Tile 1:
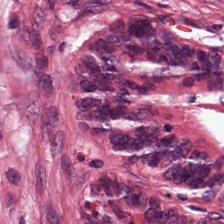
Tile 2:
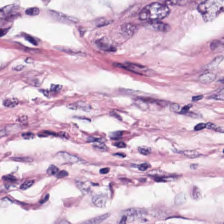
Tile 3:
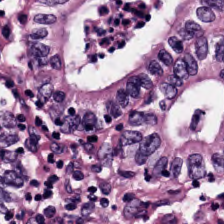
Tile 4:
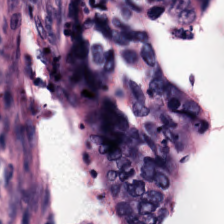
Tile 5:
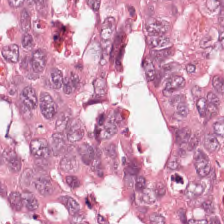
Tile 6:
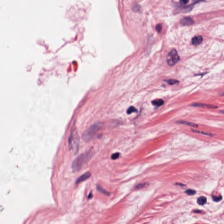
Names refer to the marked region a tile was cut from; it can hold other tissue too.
Tiles from H&E slides of gastric cancer.
Tile 1: tumor epithelium.
Tile 2: stroma.
Tile 3: tumor epithelium.
Tile 4: tumor epithelium.
Tile 5: tumor epithelium.
Tile 6: smooth muscle.